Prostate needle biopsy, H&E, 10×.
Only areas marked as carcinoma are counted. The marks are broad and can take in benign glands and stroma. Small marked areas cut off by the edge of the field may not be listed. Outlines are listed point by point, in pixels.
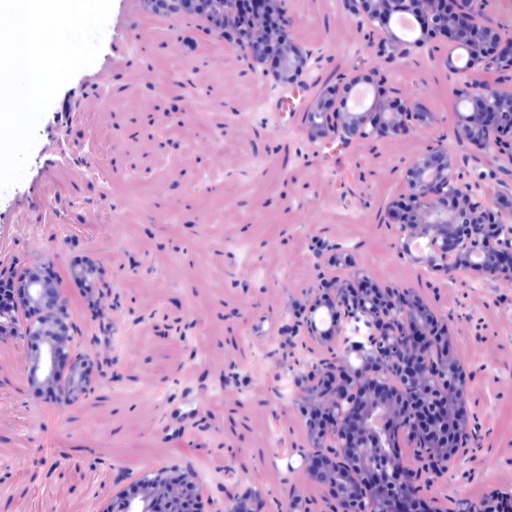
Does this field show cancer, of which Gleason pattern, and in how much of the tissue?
Yes: prostatic adenocarcinoma, Gleason pattern 4.
Pattern 4 in about 50% of the tissue.
Cribriform pattern: absent.
Pattern 4:
(144, 0) (153, 14) (231, 39) (298, 93) (314, 157) (374, 143) (408, 182) (381, 209) (389, 264) (376, 284) (366, 260) (325, 274) (328, 232) (313, 226) (304, 236) (306, 272) (275, 334) (275, 365) (303, 430) (298, 488) (243, 473) (214, 489) (149, 427) (131, 394) (123, 284) (99, 254) (0, 258) (0, 351) (28, 345) (37, 404) (89, 409) (118, 480) (100, 511) (511, 511) (509, 492) (456, 499) (442, 486) (468, 400) (456, 312) (485, 277) (511, 296) (511, 0) (338, 0) (368, 34) (357, 60) (337, 59) (303, 31) (290, 0)